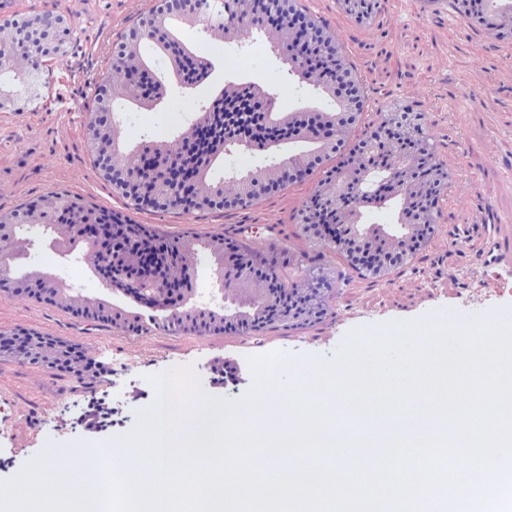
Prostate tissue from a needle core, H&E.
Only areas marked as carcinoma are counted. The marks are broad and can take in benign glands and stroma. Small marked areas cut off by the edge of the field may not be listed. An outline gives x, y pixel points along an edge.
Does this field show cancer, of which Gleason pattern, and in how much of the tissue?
Yes: adenocarcinoma, Gleason pattern 4.
Pattern 4 in about 75% of the tissue.
Pattern 4:
(0, 321) (0, 364) (10, 368) (0, 374) (0, 406) (3, 410) (21, 408) (54, 393) (56, 377) (81, 394) (84, 401) (93, 407) (100, 406) (108, 394) (116, 390) (114, 368) (93, 353) (86, 345) (85, 337) (73, 340) (53, 329) (39, 326) (15, 328)
(0, 286) (83, 327) (325, 334) (337, 262) (382, 280) (434, 239) (447, 167) (415, 93) (456, 29) (511, 31) (511, 0) (150, 0) (86, 24) (60, 0) (6, 5) (0, 119) (72, 120) (90, 176) (0, 219)